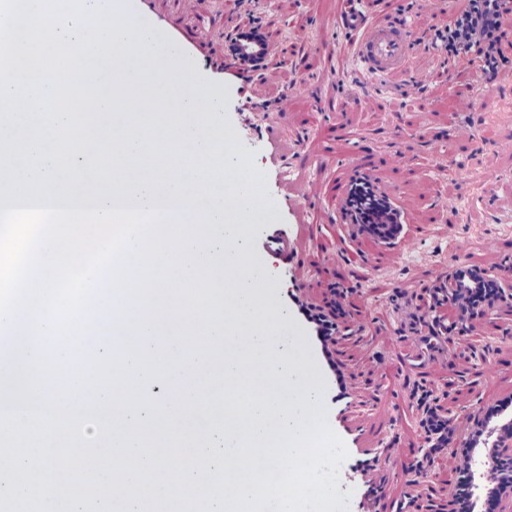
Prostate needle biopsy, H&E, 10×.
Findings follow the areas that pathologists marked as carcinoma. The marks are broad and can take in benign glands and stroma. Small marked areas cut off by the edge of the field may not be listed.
Benign prostatic tissue; no carcinoma.